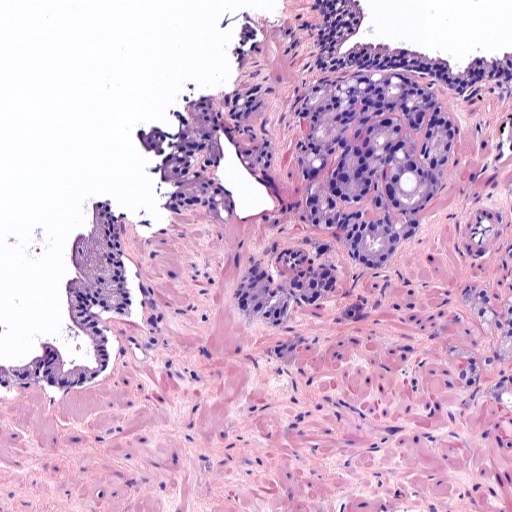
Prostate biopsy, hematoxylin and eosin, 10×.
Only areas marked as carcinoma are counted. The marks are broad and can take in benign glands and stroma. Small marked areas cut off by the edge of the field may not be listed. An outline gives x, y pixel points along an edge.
Adenocarcinoma of the prostate, Gleason pattern 3 in under 5% and pattern 4 in under 5% of the tissue.
Pattern 3:
(402, 138) (389, 145) (381, 171) (381, 196) (388, 211) (381, 218) (360, 220) (344, 231) (345, 257) (352, 267) (364, 273) (380, 270) (392, 260) (404, 221) (431, 207) (443, 187) (436, 176) (413, 160)
Pattern 4:
(468, 284) (457, 295) (457, 303) (465, 322) (484, 341) (472, 349) (450, 349) (444, 359) (462, 371) (459, 382) (465, 389) (483, 383) (487, 372) (492, 374) (501, 367) (490, 404) (511, 424) (511, 294) (485, 285)